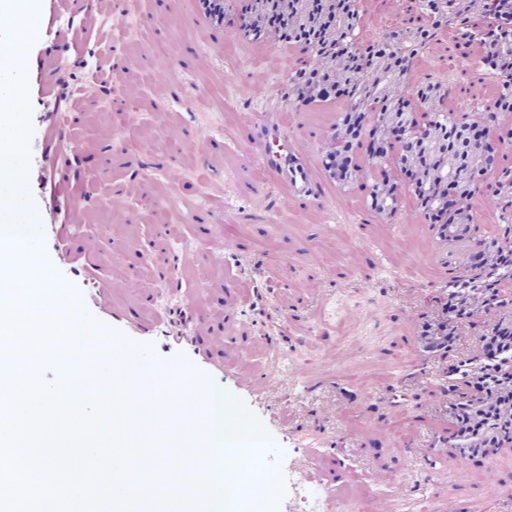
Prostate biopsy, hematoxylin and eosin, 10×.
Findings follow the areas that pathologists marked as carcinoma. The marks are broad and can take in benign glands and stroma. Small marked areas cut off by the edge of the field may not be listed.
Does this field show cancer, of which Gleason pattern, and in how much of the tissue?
Yes: adenocarcinoma, Gleason pattern 4.
Pattern 4 in about 35% of the tissue.
Cribriform pattern: absent.